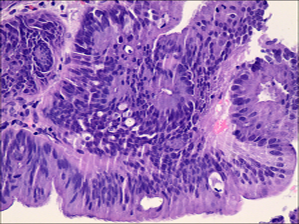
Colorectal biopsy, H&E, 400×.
Impression: high-grade intraepithelial neoplasia.